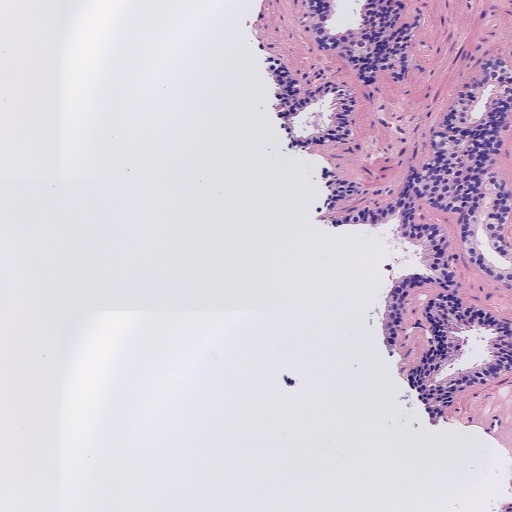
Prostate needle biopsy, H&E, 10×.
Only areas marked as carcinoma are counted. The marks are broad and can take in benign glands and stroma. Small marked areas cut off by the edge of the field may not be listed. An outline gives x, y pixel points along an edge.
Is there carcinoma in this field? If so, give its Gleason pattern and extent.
Benign prostatic tissue; no carcinoma.